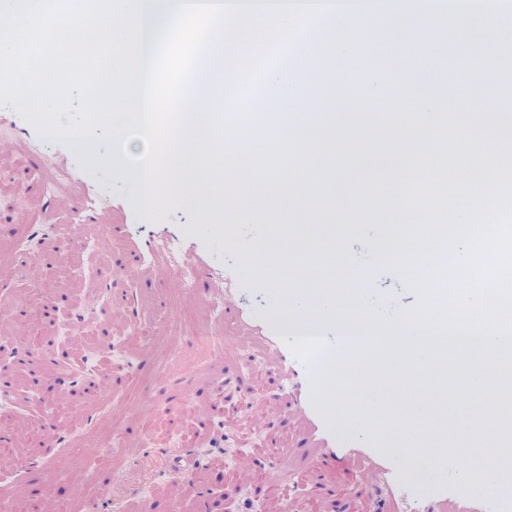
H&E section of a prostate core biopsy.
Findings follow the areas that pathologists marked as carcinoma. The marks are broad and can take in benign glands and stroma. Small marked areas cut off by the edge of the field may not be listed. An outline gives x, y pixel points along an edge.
No carcinoma. Benign prostate.